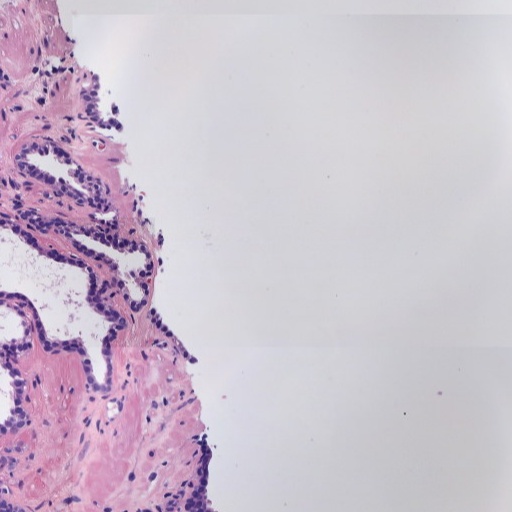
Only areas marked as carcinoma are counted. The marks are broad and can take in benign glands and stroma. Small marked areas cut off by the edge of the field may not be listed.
Prostate needle biopsy, H&E, 10×.
No carcinoma. Benign prostate.